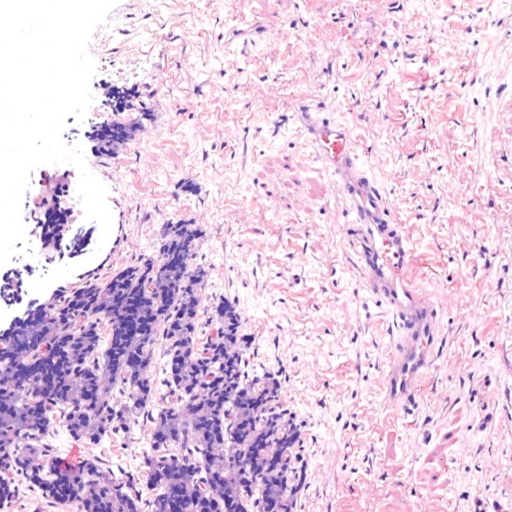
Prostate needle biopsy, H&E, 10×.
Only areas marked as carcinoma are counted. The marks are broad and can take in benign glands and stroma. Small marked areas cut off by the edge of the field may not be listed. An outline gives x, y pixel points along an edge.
Diagnosis: prostatic adenocarcinoma
Gleason pattern 5: about 25% of the tissue
Pattern 5:
197,221 163,220 155,260 138,255 66,300 63,286 2,331 0,511 20,500 10,486 20,470 41,494 32,511 295,511 307,472 298,419 269,370 240,382 255,341 237,333 241,314 221,291 209,304 213,352 195,353 213,269 203,259 183,278 206,234